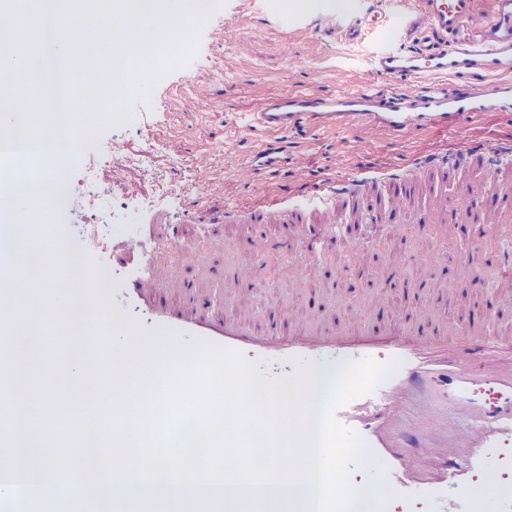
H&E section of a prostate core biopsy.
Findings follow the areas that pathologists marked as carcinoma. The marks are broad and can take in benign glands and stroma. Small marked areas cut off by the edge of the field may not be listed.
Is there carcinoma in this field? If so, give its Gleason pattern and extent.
Benign prostatic tissue; no carcinoma.